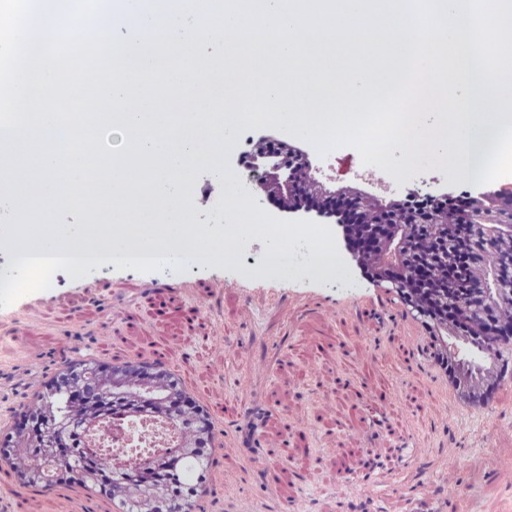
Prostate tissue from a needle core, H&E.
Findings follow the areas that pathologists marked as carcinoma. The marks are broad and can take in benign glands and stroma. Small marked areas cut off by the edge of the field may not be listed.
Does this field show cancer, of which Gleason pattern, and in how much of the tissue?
Yes: adenocarcinoma, Gleason pattern 4.
Pattern 4 in about 20% of the tissue.